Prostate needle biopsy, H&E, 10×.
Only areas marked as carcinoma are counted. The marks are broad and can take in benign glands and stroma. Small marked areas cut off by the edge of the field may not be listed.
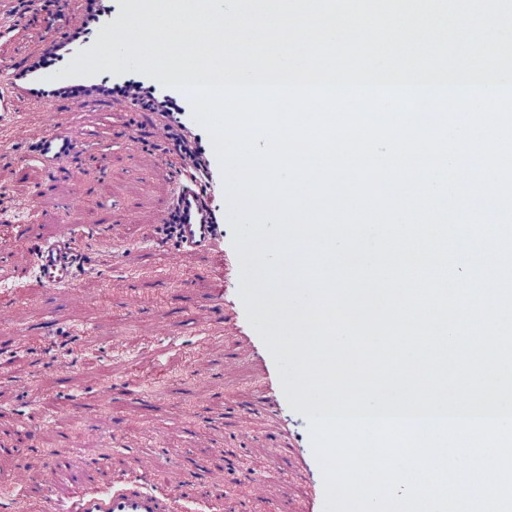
Benign prostatic tissue; no carcinoma.